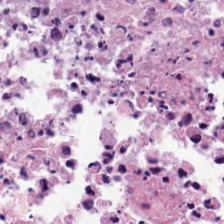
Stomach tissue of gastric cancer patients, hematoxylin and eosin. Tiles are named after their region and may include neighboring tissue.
Region of debris.
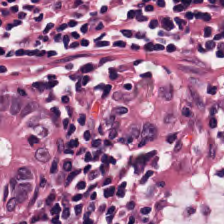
Region of lymphocyte aggregate.